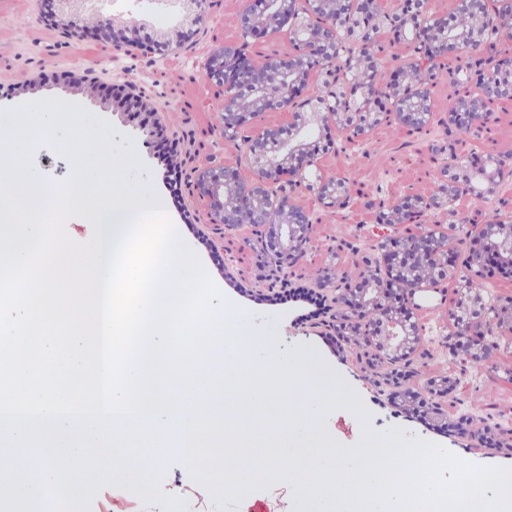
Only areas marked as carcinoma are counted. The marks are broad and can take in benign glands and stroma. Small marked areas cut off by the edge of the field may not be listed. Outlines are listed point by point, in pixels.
Prostate needle biopsy, H&E, 10×.
Diagnosis: adenocarcinoma
Gleason pattern 4: about 75% of the tissue
Cribriform pattern: absent.
Pattern 4:
253,0 204,67 235,133 197,183 258,285 330,297 319,333 394,416 511,451 511,0